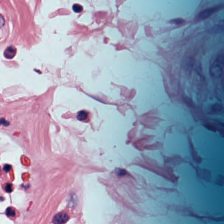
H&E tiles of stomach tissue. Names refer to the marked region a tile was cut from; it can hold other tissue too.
Tissue class: mucus.
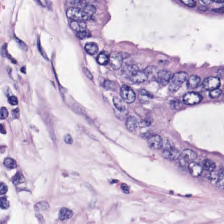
Tissue class: tumor epithelium.
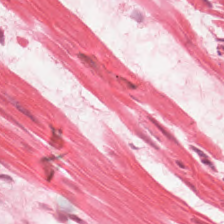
Tissue class: muscle.
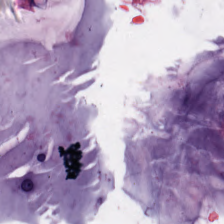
Tissue class: mucus.
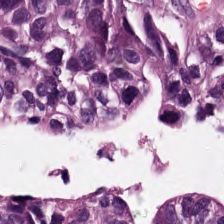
Tissue class: tumor epithelium.
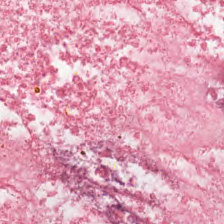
Tissue class: debris.